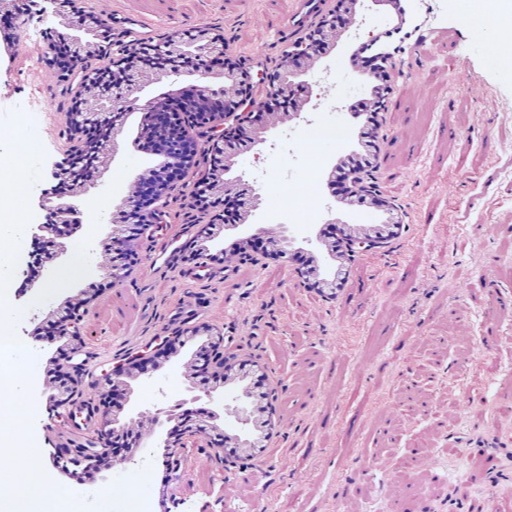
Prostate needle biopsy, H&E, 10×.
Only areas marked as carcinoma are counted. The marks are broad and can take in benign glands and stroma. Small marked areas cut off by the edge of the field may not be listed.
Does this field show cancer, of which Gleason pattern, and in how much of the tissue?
No carcinoma. Benign prostate.